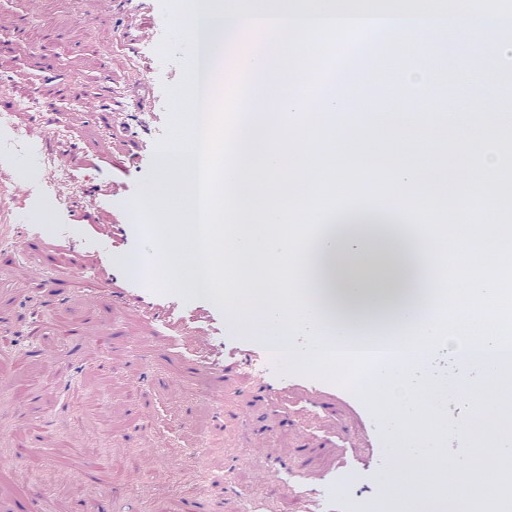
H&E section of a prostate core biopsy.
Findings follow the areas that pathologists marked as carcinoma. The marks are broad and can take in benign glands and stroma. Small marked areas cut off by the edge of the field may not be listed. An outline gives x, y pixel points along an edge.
Benign prostatic tissue; no carcinoma.